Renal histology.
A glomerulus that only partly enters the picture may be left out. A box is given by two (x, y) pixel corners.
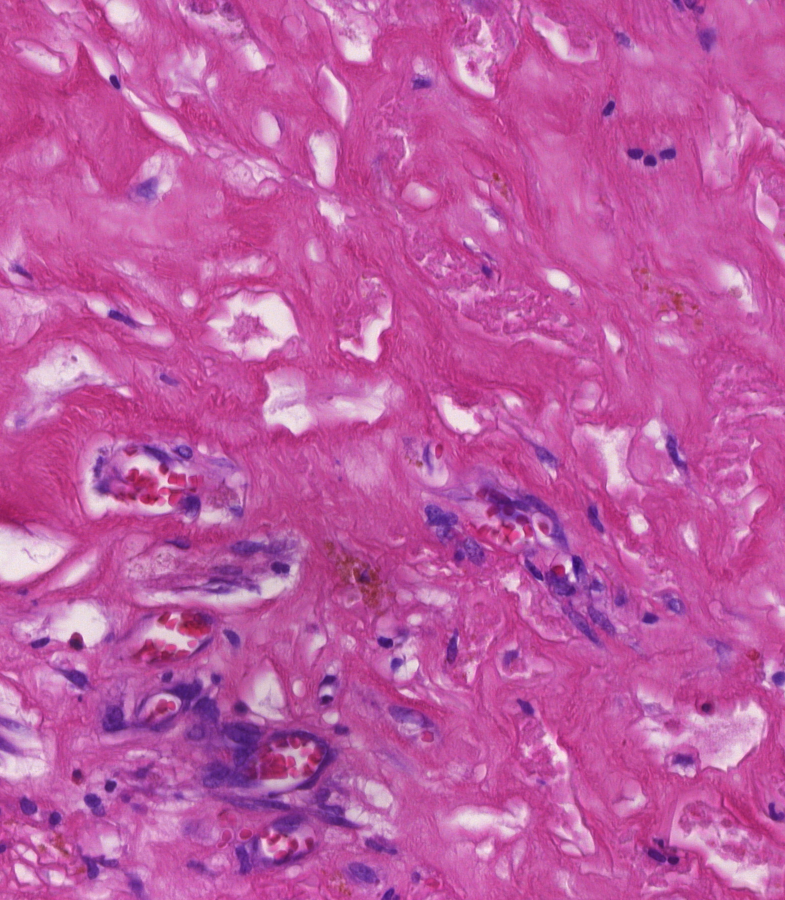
This field holds no glomerulus.